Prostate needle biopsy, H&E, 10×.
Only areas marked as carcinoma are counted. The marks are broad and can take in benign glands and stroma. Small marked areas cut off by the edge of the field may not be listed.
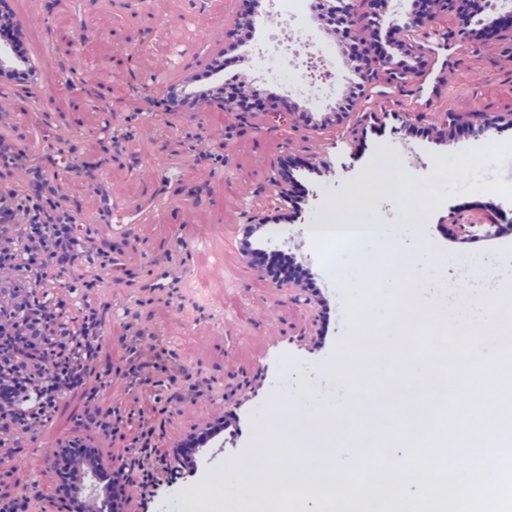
Benign prostatic tissue; no carcinoma.